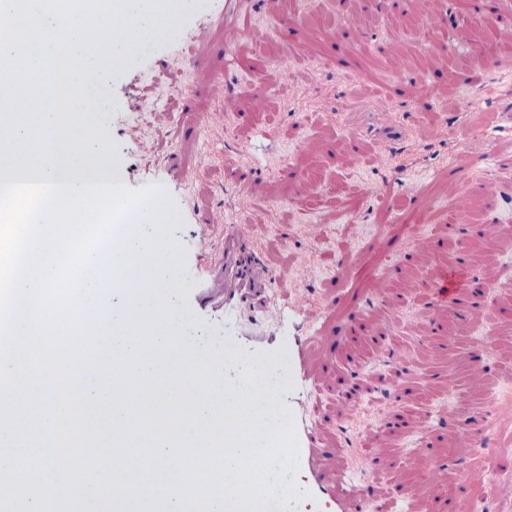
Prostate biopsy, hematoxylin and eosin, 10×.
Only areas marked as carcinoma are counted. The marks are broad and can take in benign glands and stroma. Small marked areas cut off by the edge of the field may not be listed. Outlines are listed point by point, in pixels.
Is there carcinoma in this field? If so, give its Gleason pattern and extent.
No carcinoma. Benign prostate.